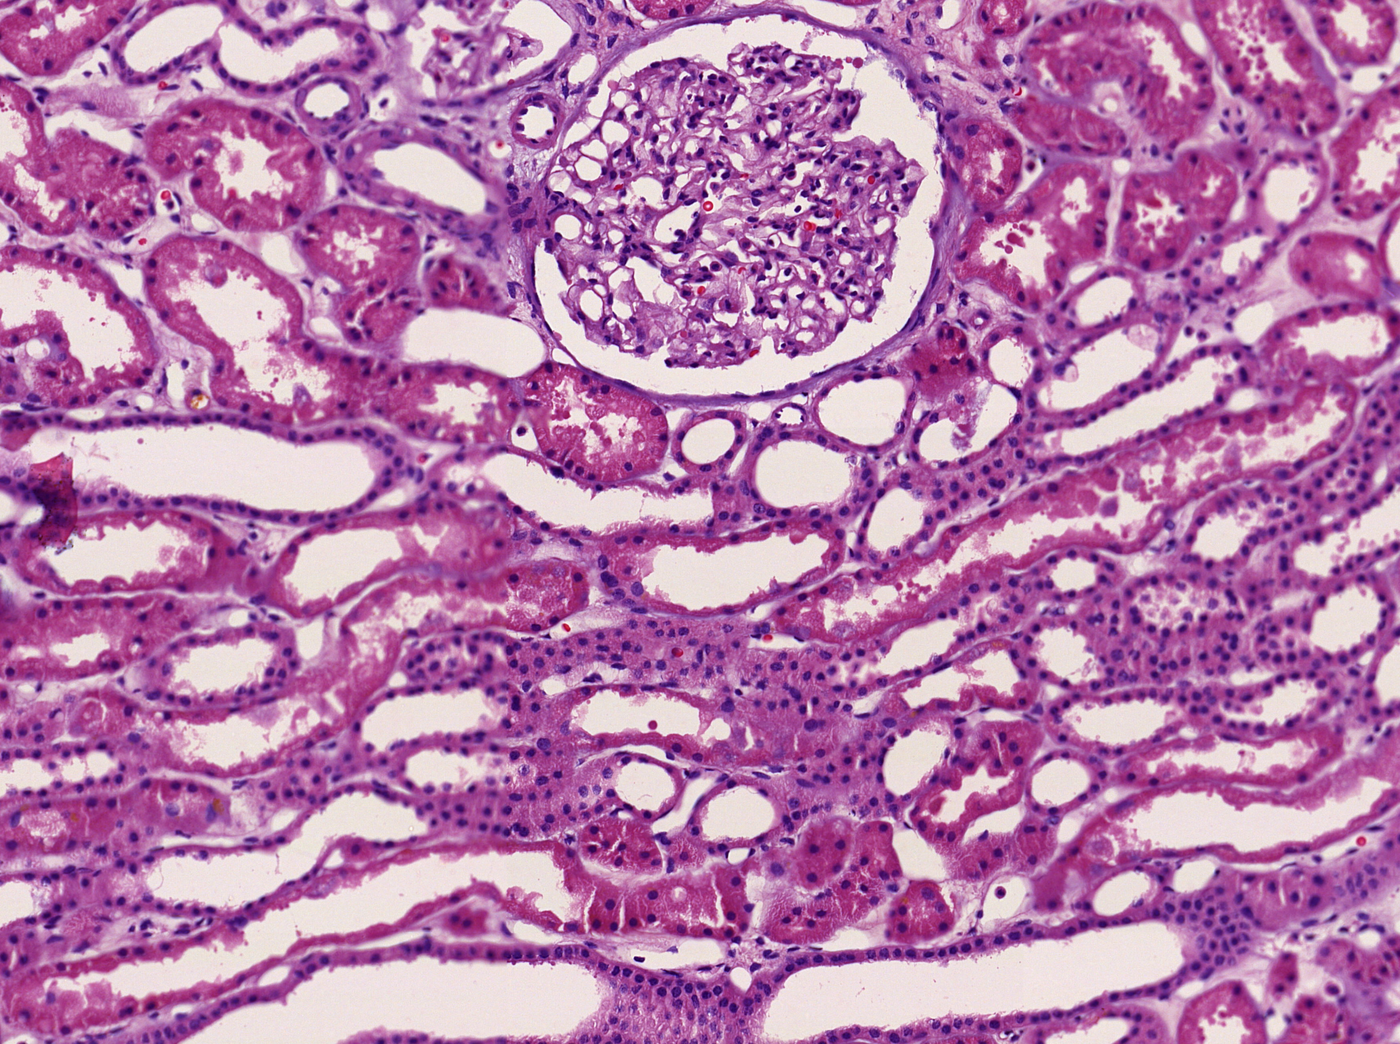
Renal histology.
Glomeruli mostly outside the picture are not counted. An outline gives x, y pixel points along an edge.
One normal glomerulus.
Normal:
- 845,0 669,21 587,90 519,241 526,332 598,391 690,418 786,415 870,379 936,310 968,127 927,45